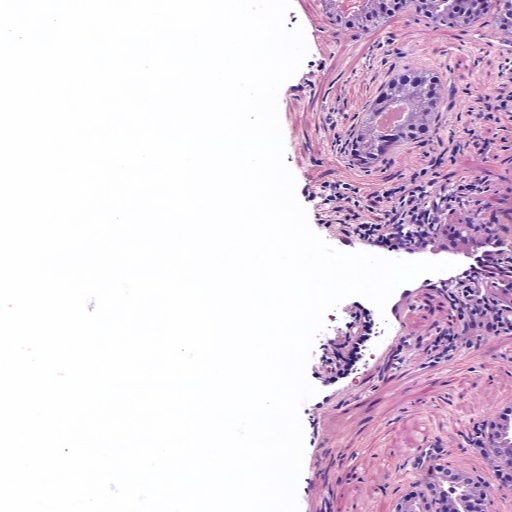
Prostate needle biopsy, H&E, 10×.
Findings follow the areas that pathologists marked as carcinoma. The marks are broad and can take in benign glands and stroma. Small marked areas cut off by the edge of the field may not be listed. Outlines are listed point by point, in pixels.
Prostatic adenocarcinoma, Gleason pattern 4 in about 5% of the tissue.
Pattern 4:
(312, 0) (325, 31) (354, 49) (400, 13) (418, 12) (444, 34) (470, 34) (487, 21) (492, 34) (511, 36) (511, 0)